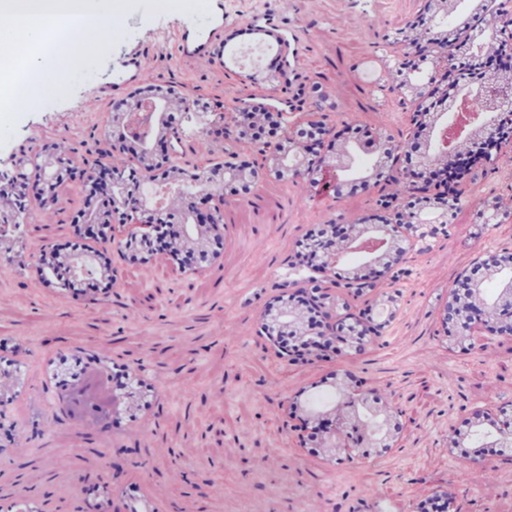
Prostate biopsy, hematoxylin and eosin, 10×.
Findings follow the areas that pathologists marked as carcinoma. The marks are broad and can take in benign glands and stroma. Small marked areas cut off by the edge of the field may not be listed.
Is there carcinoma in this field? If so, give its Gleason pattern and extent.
Yes: prostatic adenocarcinoma, Gleason pattern 4.
Pattern 4 in about 65% of the tissue.